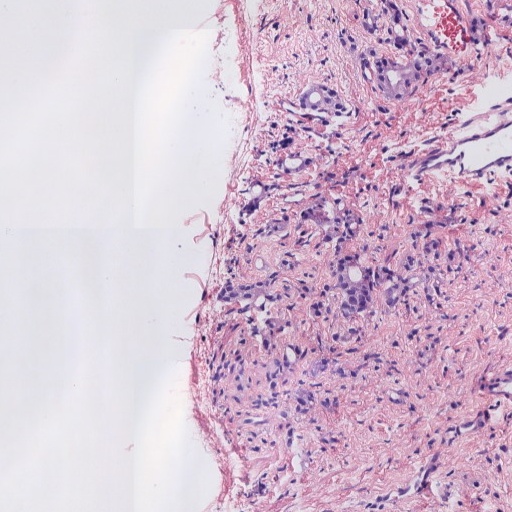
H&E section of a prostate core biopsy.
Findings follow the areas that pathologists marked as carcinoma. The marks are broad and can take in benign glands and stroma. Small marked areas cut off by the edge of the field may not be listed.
Adenocarcinoma, Gleason pattern 5 in about 75% of the tissue.